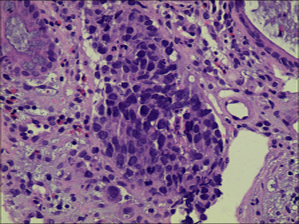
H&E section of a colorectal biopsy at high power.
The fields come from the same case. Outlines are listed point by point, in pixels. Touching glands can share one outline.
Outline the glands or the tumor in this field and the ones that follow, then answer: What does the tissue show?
Tumor in the picture above:
0,0 0,65 10,76 47,75 53,60 48,26 29,0
80,0 89,38 105,59 93,129 106,153 173,208 197,210 205,219 220,194 223,154 212,113 186,88 176,88 175,65 167,62 171,44 159,36 146,5
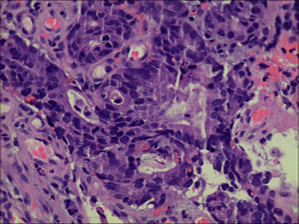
Tumor in the picture above:
0,40 0,84 40,109 117,198 161,203 206,158 231,179 207,196 217,223 290,223 229,133 253,94 248,66 225,73 181,0 82,0 67,36 76,78 18,36
202,16 203,23 226,41 269,49 282,29 298,22 298,0 231,0
Colorectal adenocarcinoma.